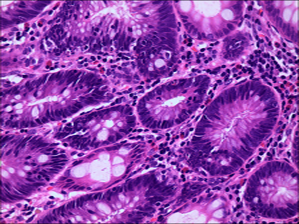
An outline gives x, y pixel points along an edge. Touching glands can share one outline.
Colorectal mucosa, biopsy, H&E.
Diagnosis: low-grade intraepithelial neoplasia.
Glands:
0,29 15,26 34,17 51,0 0,0
108,82 92,73 69,70 0,90 0,125 38,125 66,117 84,105 110,99
63,149 33,134 0,136 0,199 18,201 44,185 65,162
172,185 153,174 141,175 104,192 82,195 48,211 35,223 140,223 144,216 152,215 157,201 169,197
40,45 44,53 84,44 103,53 110,45 127,50 135,41 136,65 151,79 169,76 180,56 171,0 65,0
134,117 128,105 114,106 78,117 72,125 60,128 55,137 77,149 93,148 127,134 134,126
144,143 117,145 80,158 58,179 56,185 78,190 96,189 115,183 129,174 141,159
208,77 202,75 175,79 156,87 139,101 140,120 144,125 152,128 177,125 203,99 209,84
161,222 230,223 230,215 222,196 212,193 207,185 188,182 183,185 172,211
175,0 188,32 196,38 214,40 242,21 242,0
269,88 250,81 223,91 207,108 178,160 210,174 232,173 271,132 278,105
248,33 240,33 225,38 223,40 222,47 224,57 232,60 240,56 247,47 248,41 251,38
266,163 248,180 244,198 257,215 287,218 298,213 298,173 284,161
257,0 273,27 288,41 298,45 298,0